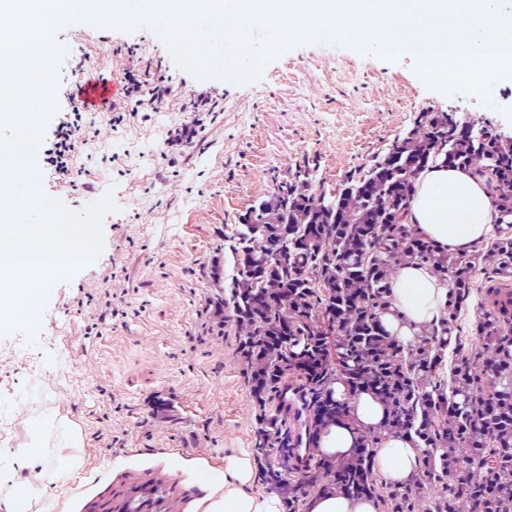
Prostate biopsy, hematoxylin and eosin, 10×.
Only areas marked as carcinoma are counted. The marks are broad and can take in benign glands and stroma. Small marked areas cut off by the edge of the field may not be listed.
Adenocarcinoma, Gleason pattern 5 in about 40% of the tissue.